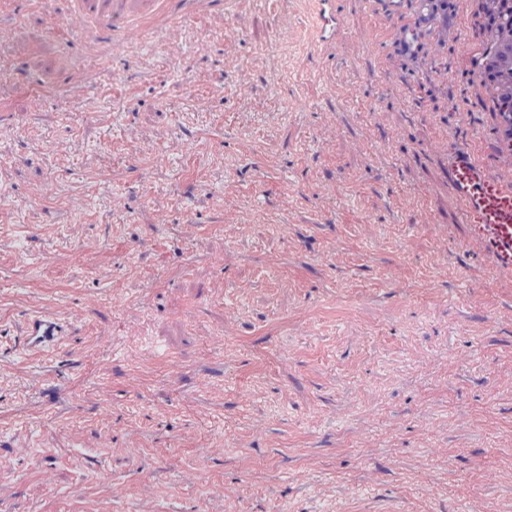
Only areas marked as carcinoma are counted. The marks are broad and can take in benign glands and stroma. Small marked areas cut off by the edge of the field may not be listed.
Prostate biopsy, hematoxylin and eosin, 10×.
Diagnosis: adenocarcinoma of the prostate
Gleason pattern 4: under 5% of the tissue